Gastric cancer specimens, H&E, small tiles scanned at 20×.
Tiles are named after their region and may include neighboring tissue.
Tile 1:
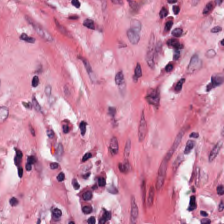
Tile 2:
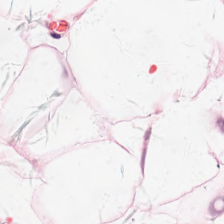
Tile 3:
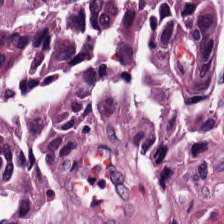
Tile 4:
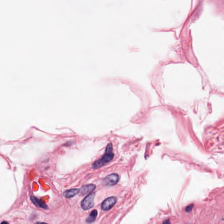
Tile 1: stroma.
Tile 2: adipose tissue.
Tile 3: tumor epithelium.
Tile 4: adipose tissue.